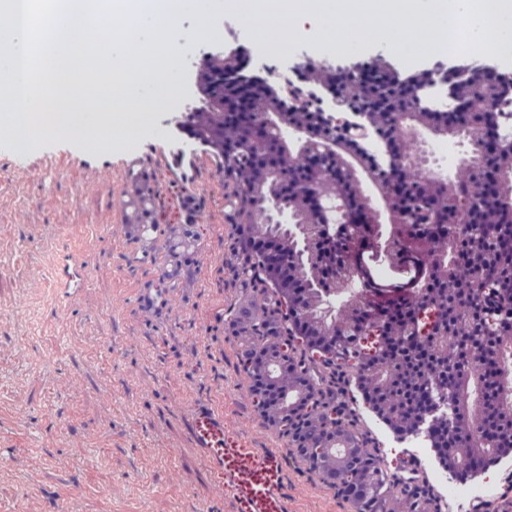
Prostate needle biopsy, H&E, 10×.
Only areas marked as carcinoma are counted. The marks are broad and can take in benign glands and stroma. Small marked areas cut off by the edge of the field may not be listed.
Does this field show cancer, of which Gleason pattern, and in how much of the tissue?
Yes: adenocarcinoma, Gleason pattern 4.
Pattern 4 in about 60% of the tissue.
Cribriform glands are present.